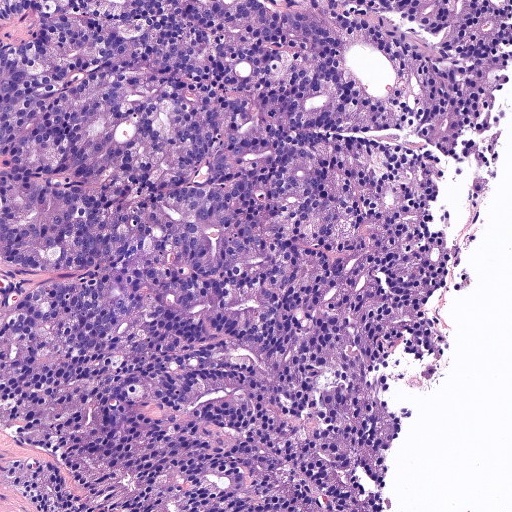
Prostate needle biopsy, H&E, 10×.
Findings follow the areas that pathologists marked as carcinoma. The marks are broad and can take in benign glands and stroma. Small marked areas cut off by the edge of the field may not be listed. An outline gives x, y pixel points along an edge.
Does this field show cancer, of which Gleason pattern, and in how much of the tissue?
Yes: adenocarcinoma of the prostate, Gleason pattern 4.
Pattern 4 in nearly all of the tissue.
Cribriform glands are present.
Pattern 4:
0,0 0,420 93,491 21,455 27,509 377,511 377,369 510,0